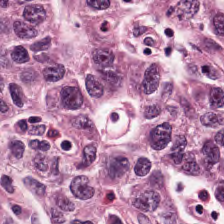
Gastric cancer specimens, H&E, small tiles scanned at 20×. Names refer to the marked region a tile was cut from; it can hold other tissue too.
Tissue type: tumor epithelium.
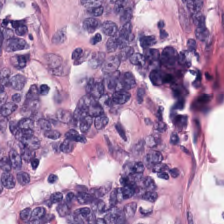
Tissue type: tumor epithelium.
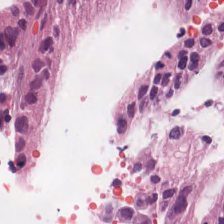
Tissue type: tumor epithelium.
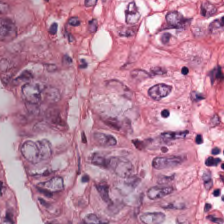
Tissue type: tumor epithelium.